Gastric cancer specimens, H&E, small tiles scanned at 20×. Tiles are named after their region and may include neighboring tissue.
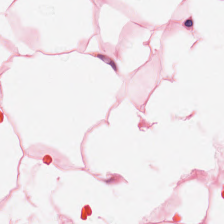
Adipose tissue.
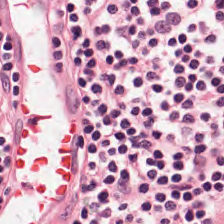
Lymphocyte aggregate.
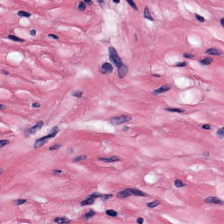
Muscle.
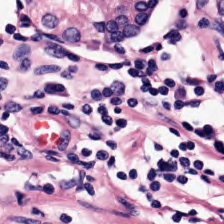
Lymphocyte aggregate.
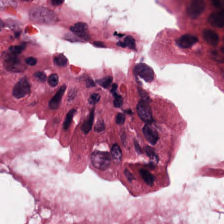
Tumor epithelium.
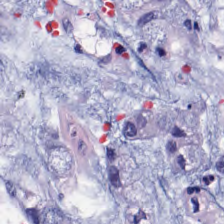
Mucus.